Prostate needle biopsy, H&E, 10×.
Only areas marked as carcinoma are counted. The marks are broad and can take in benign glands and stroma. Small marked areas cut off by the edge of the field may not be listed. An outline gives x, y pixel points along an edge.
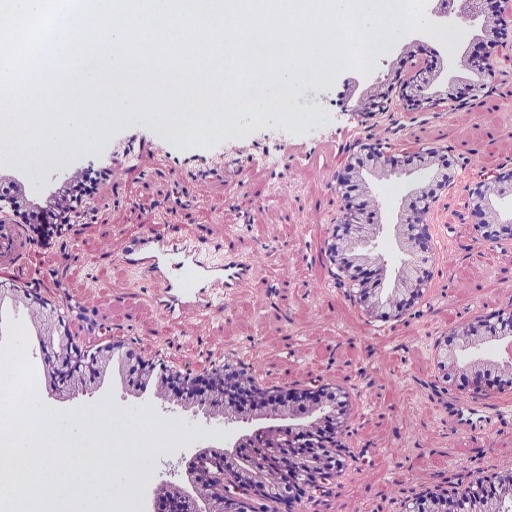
No carcinoma. Benign prostate.